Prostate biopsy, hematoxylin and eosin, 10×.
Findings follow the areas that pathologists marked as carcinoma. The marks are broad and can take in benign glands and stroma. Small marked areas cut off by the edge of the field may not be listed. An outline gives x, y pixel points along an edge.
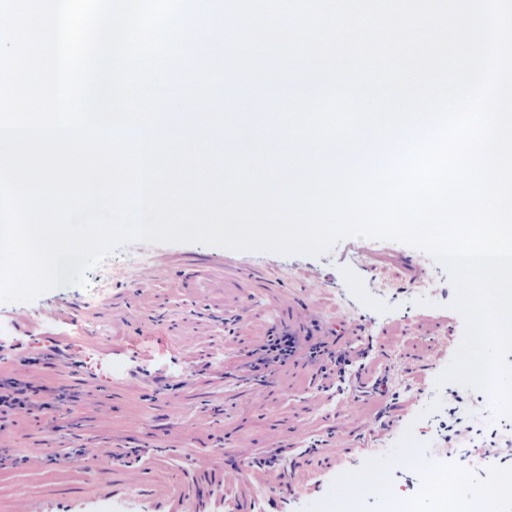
Diagnosis: prostatic adenocarcinoma
Gleason pattern 5: under 5% of the tissue
Pattern 5:
0,375 0,406 8,406 18,410 25,409 30,412 44,413 63,412 57,405 58,402 53,398 28,398 26,394 32,390 50,392 53,396 62,398 70,404 84,402 90,392 84,383 46,382 27,384 20,378